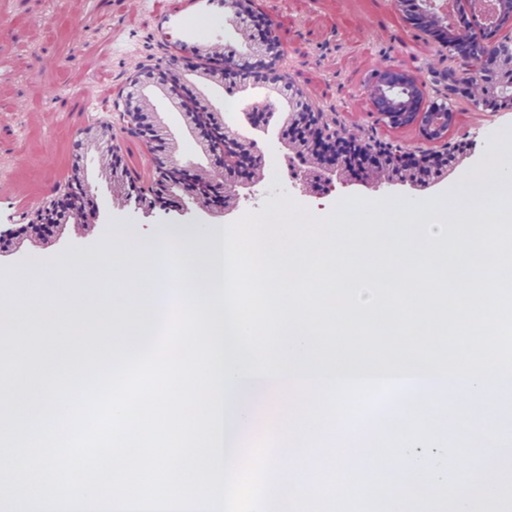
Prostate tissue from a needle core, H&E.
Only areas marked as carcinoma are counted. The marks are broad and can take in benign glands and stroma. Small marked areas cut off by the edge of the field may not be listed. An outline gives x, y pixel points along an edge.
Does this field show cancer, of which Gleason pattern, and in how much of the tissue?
Yes: adenocarcinoma, Gleason patterns 3 and 4.
Pattern 3 in about 10% and pattern 4 in under 5% of the tissue.
Pattern 3:
(511, 0) (471, 0) (472, 13) (487, 41) (487, 66) (467, 76) (445, 64) (426, 67) (423, 77) (436, 98) (432, 106) (416, 75) (405, 68) (378, 64) (368, 74) (367, 102) (391, 131) (404, 131) (423, 113) (422, 137) (435, 144) (450, 135) (463, 103) (488, 115) (511, 111)
Pattern 4:
(399, 0) (404, 23) (439, 43) (465, 67) (478, 66) (483, 47) (466, 0)